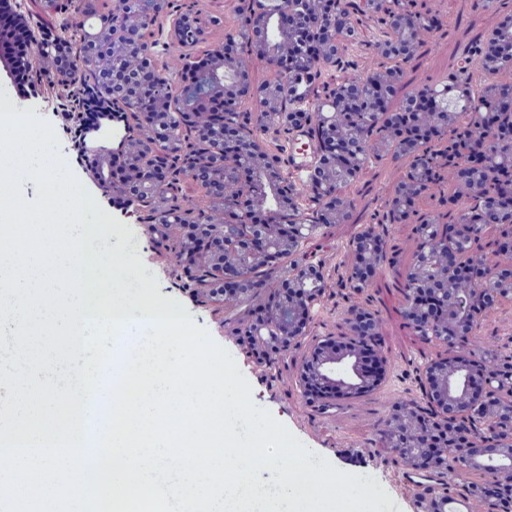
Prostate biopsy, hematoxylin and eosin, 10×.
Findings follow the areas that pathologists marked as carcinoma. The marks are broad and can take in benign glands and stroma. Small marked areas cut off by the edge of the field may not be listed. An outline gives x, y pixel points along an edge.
Prostatic adenocarcinoma, Gleason pattern 4 in about 70% and pattern 3 in about 5% of the tissue.
Pattern 4:
34,0 74,59 158,90 134,210 263,368 333,310 424,346 481,334 511,193 511,0
Pattern 3:
302,352 295,368 294,381 304,395 322,401 379,404 409,398 425,400 423,409 427,423 453,449 461,463 483,468 496,477 511,474 511,444 478,443 469,438 462,428 466,410 482,400 490,376 487,365 471,351 440,352 428,363 423,379 424,390 418,395 396,386 389,379 385,352 361,334 328,332 315,339